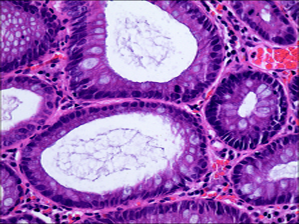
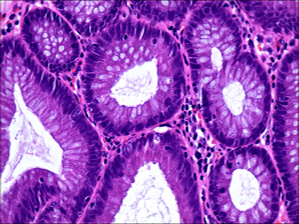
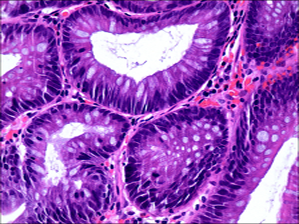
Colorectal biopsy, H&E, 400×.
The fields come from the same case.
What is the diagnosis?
Low-grade dysplasia (intraepithelial neoplasia).